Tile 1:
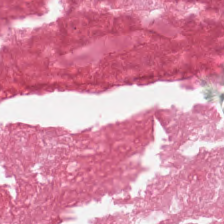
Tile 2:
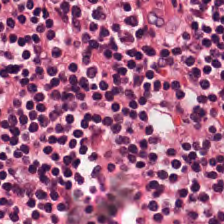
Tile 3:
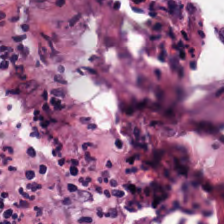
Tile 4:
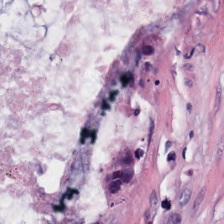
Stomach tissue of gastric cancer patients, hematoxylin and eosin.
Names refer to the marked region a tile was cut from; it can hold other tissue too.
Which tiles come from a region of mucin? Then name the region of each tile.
Tile 4.
Tile 1: debris.
Tile 2: lymphocyte aggregate.
Tile 3: debris.
Tile 4: mucin.